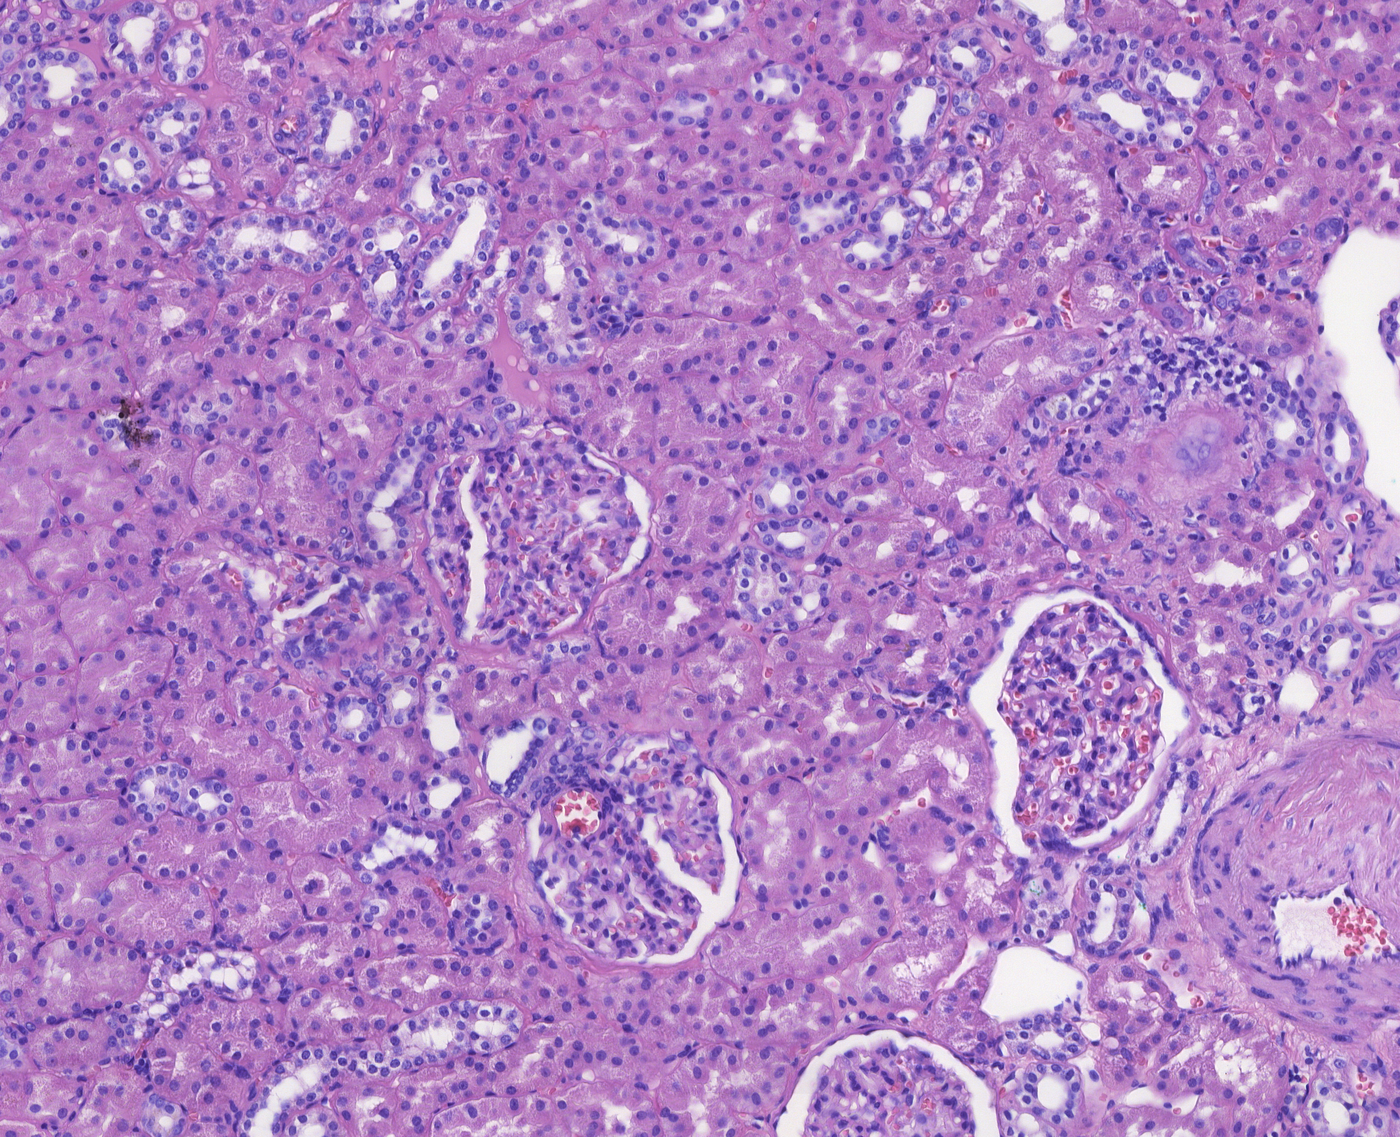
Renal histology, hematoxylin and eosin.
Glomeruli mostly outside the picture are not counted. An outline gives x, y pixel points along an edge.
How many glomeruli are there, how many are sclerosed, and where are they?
4 glomeruli, none sclerotic.
Non-sclerosed:
- 628,468 558,425 523,428 432,462 420,488 418,548 438,627 459,646 482,649 570,630 647,549 648,494
- 538,771 517,826 537,922 572,959 675,976 717,946 737,894 741,838 737,793 707,752 658,732
- 769,1121 772,1136 1000,1136 987,1072 949,1039 886,1027 829,1039 791,1073 (cut by the edge)
- 1130,588 1038,582 1000,600 968,720 985,758 989,843 1017,875 1100,859 1136,836 1207,683 1170,659